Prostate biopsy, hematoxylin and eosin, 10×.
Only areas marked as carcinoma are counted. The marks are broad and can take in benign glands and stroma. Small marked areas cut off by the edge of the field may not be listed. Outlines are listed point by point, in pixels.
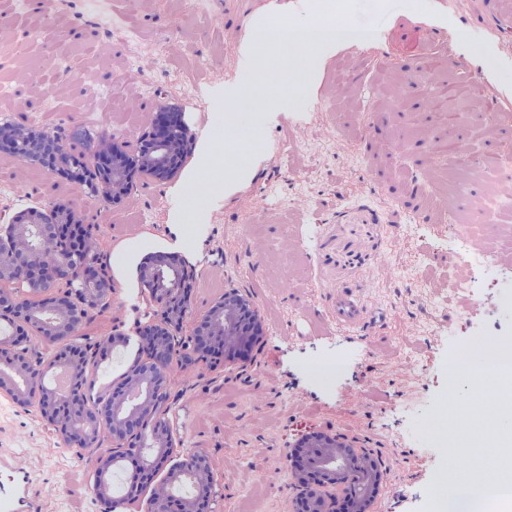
Diagnosis: adenocarcinoma of the prostate
Gleason pattern 3: about 35% of the tissue
Pattern 3:
184,98 84,126 0,112 1,165 102,205 101,217 83,227 52,197 30,196 0,224 0,496 20,485 6,511 213,505 208,460 179,454 177,427 199,380 261,352 261,296 244,282 199,291 179,243 162,243 133,299 141,347 105,396 117,330 112,264 140,198 194,138
384,438 359,442 347,428 335,427 299,438 280,463 280,511 381,510 379,442